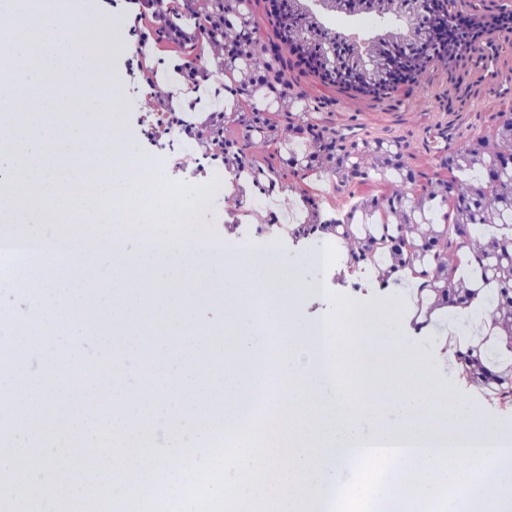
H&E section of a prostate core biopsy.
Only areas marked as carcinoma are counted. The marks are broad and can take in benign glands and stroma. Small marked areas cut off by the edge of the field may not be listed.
Adenocarcinoma, Gleason pattern 4 in about 65% of the tissue.
Cribriform pattern: absent.